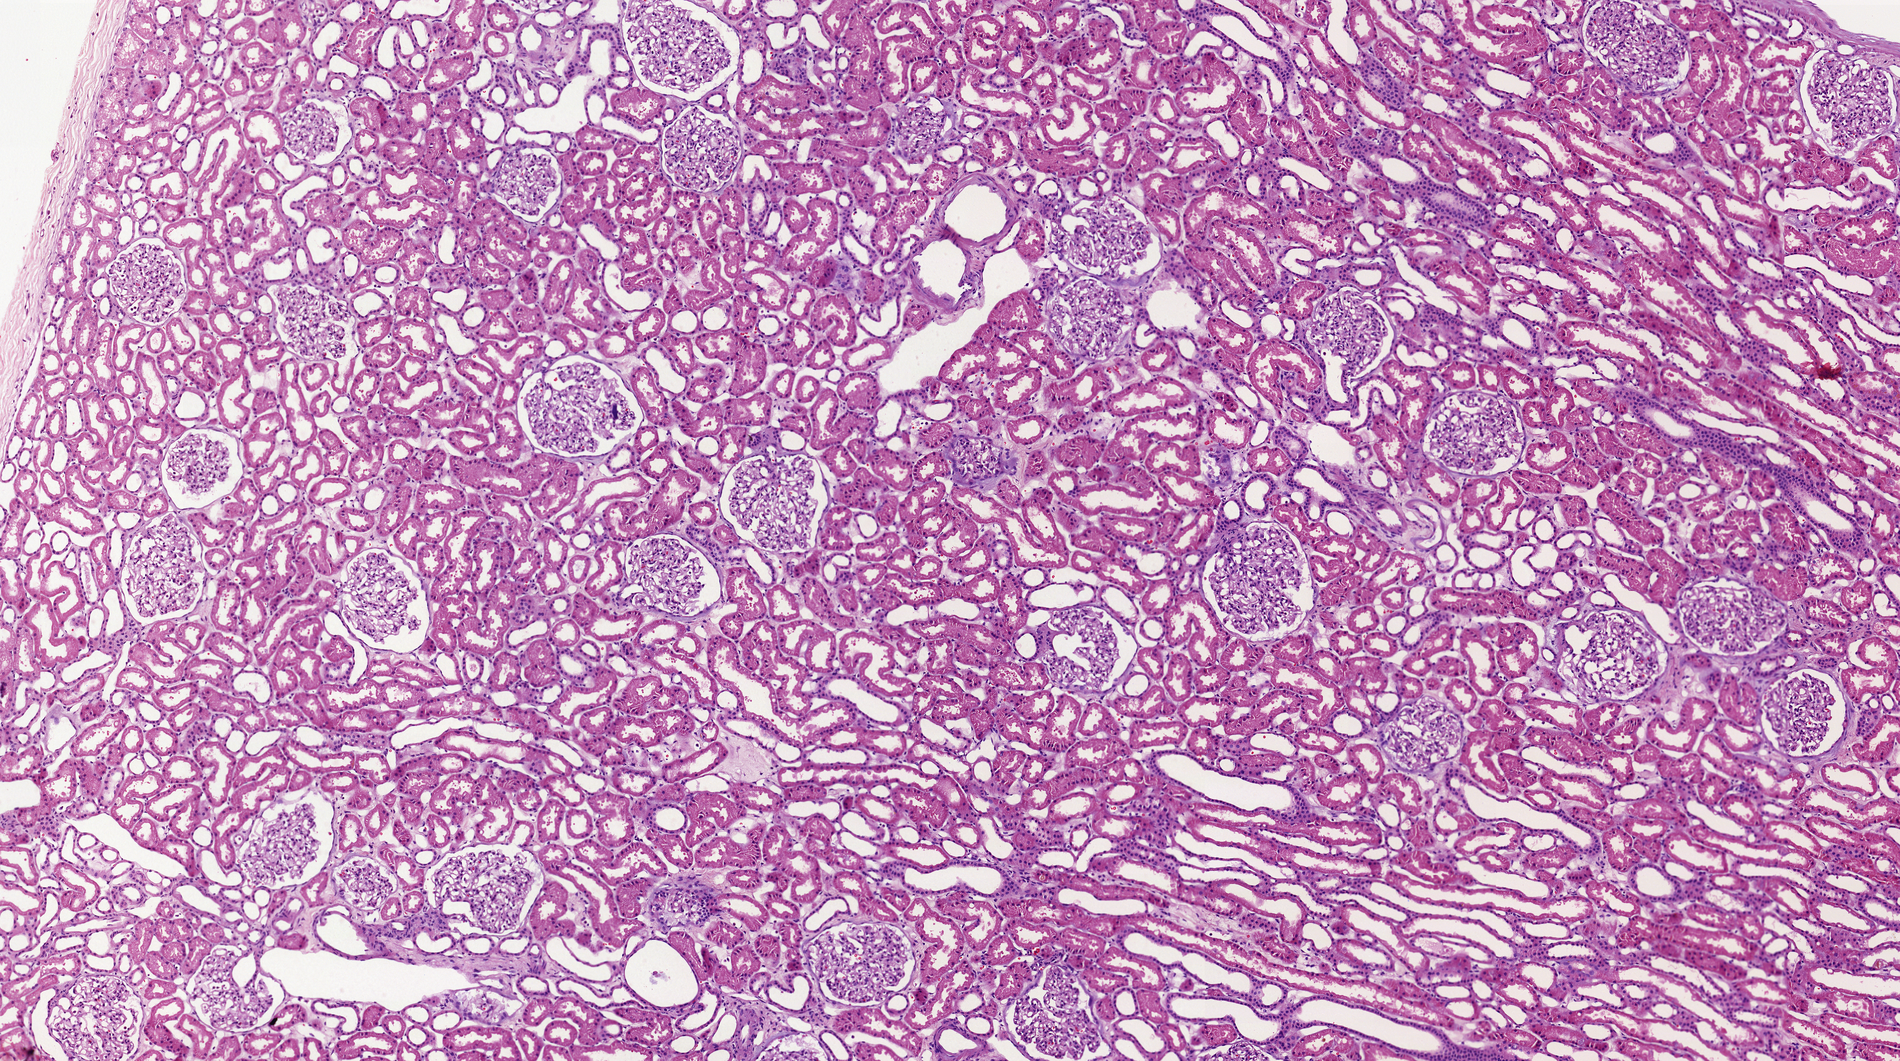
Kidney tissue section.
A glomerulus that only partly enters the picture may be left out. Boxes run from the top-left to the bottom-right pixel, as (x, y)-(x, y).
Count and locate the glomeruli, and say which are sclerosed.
34 glomeruli, none sclerotic.
Non-sclerosed:
- (45, 973)-(143, 1060) (cut by the edge)
- (106, 234)-(186, 327)
- (122, 512)-(209, 626)
- (161, 427)-(245, 509)
- (184, 940)-(288, 1038)
- (234, 781)-(340, 892)
- (273, 280)-(361, 367)
- (279, 90)-(353, 167)
- (330, 853)-(400, 916)
- (332, 547)-(431, 656)
- (422, 839)-(548, 940)
- (492, 143)-(565, 224)
- (516, 350)-(645, 461)
- (617, 0)-(746, 105) (cut by the edge)
- (623, 531)-(720, 620)
- (646, 868)-(723, 939)
- (659, 107)-(744, 193)
- (717, 440)-(828, 556)
- (804, 918)-(915, 1009)
- (891, 97)-(951, 165)
- (945, 432)-(1013, 491)
- (998, 960)-(1113, 1060) (cut by the edge)
- (1041, 605)-(1139, 695)
- (1048, 193)-(1166, 285)
- (1048, 283)-(1132, 363)
- (1199, 519)-(1316, 643)
- (1307, 286)-(1394, 380)
- (1379, 696)-(1470, 774)
- (1422, 391)-(1532, 479)
- (1548, 608)-(1669, 706)
- (1579, 0)-(1692, 96) (cut by the edge)
- (1675, 571)-(1787, 662)
- (1760, 665)-(1851, 758)
- (1800, 47)-(1897, 160)